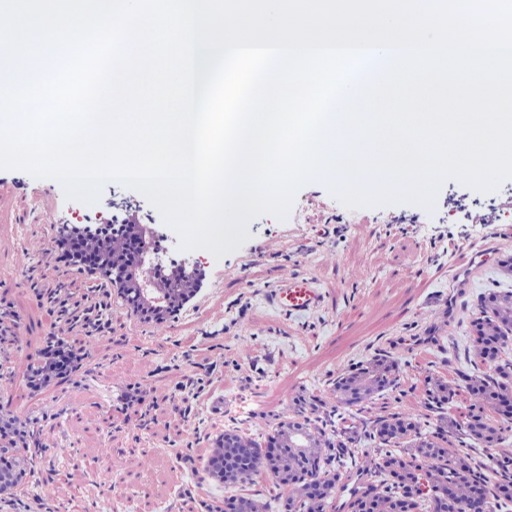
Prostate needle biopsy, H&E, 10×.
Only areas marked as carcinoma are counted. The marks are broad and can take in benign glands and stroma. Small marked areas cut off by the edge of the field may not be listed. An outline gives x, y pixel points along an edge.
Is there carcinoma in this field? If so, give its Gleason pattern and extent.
Yes: prostatic adenocarcinoma, Gleason pattern 4.
Pattern 4 in about 45% of the tissue.
Pattern 4:
0,397 0,511 18,511 16,498 39,470 39,439 46,440 29,415 31,429 8,401
203,265 196,263 187,275 180,276 160,267 159,262 144,264 149,244 141,216 110,228 101,226 80,231 65,221 57,233 57,244 113,285 121,303 118,320 104,334 80,348 57,333 59,326 56,324 35,334 28,363 16,373 16,383 31,396 53,391 53,394 34,403 44,403 70,389 79,392 88,387 85,385 98,379 105,382 105,373 83,356 132,328 174,320 191,310 208,293
511,292 481,293 480,312 463,316 464,364 449,359 443,341 459,313 434,287 419,300 427,329 409,339 390,333 373,356 338,370 320,392 328,403 300,380 283,409 244,409 243,431 231,435 237,396 220,393 201,413 184,413 138,379 111,381 112,417 160,430 198,491 228,509 170,488 194,511 511,511